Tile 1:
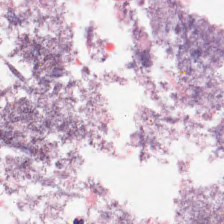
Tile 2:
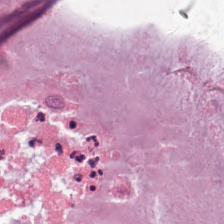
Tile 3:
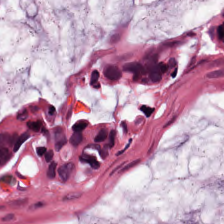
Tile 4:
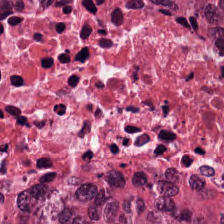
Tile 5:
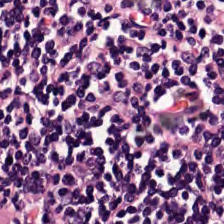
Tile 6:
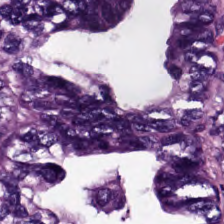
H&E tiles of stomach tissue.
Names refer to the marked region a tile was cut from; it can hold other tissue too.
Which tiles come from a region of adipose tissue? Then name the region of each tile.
None of them.
Tile 1: mucus.
Tile 2: debris.
Tile 3: mucus.
Tile 4: debris.
Tile 5: lymphocyte aggregate.
Tile 6: tumor epithelium.